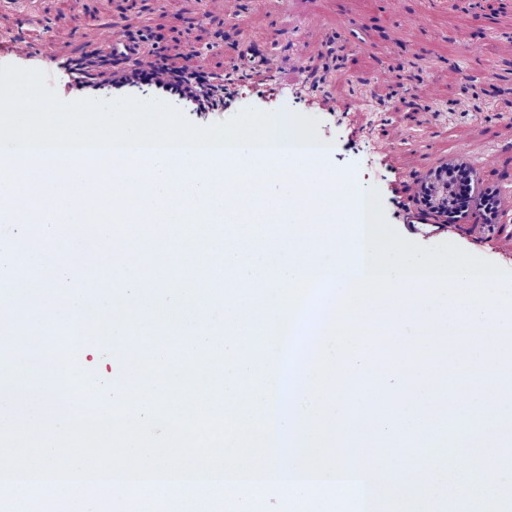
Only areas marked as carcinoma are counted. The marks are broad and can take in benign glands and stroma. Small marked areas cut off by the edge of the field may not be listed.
Prostate needle biopsy, H&E, 10×.
No carcinoma. Benign prostate.